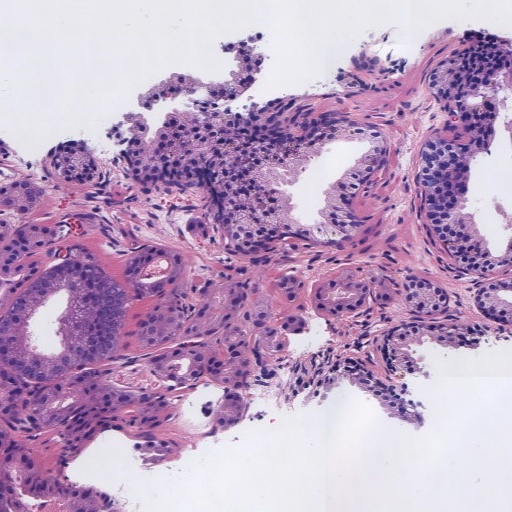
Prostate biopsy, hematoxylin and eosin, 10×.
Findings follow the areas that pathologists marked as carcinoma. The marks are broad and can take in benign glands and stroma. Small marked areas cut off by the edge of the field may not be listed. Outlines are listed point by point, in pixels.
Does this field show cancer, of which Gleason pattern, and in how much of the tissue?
Yes: adenocarcinoma, Gleason pattern 3.
Pattern 3 in about 55% of the tissue.
Pattern 3:
0,511 90,511 73,452 104,425 137,448 197,442 304,377 375,377 511,326 511,278 251,271 204,213 140,200 87,144 36,161 0,144